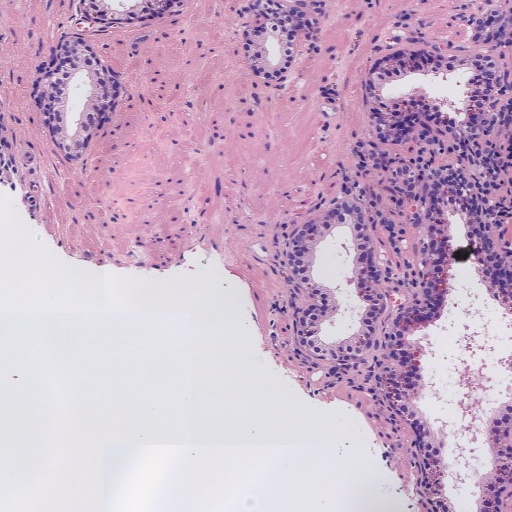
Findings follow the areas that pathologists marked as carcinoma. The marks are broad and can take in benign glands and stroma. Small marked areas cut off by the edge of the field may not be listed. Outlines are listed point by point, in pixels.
Prostate tissue from a needle core, H&E.
Benign prostatic tissue; no carcinoma.